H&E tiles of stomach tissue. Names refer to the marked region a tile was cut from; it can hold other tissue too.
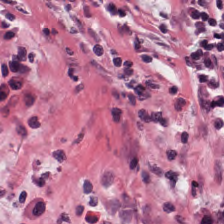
Region of stroma.
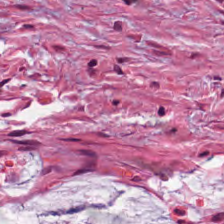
Region of stroma.
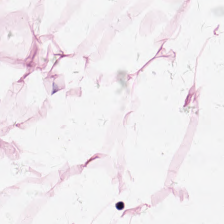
Region of adipose tissue.
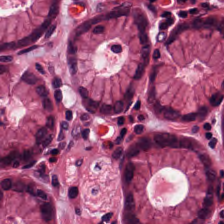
Region of normal gastric mucosa.
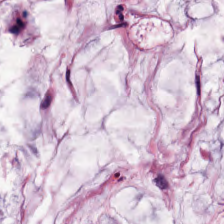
Region of mucin.
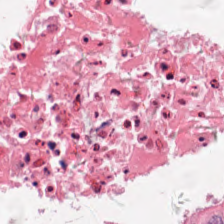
Region of debris.